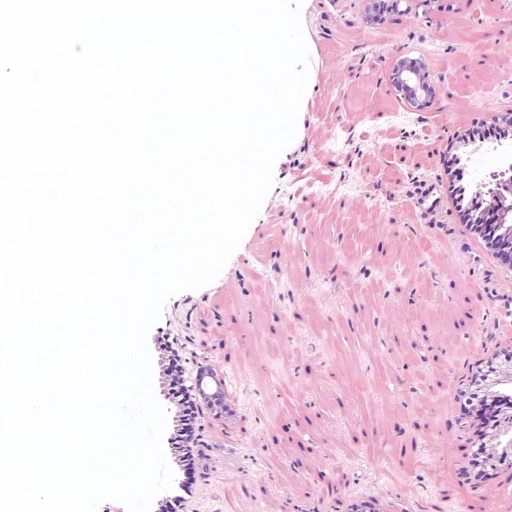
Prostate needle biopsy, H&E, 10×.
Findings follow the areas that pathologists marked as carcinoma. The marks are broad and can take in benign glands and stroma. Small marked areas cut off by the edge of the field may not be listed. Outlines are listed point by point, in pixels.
Adenocarcinoma, Gleason pattern 3 in under 5% of the tissue.
Pattern 3:
392,52 384,78 388,103 398,114 410,118 429,114 440,107 445,85 430,54 413,49